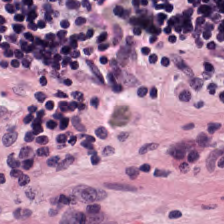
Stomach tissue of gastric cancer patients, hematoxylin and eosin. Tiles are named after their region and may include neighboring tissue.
Region of lymphocyte aggregate.
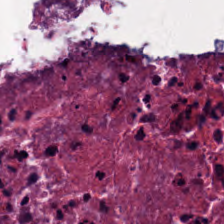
Region of debris.
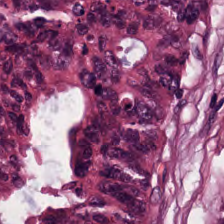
Region of tumor epithelium.
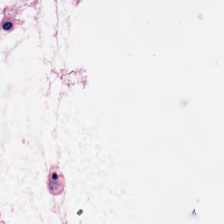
Region of mucus.